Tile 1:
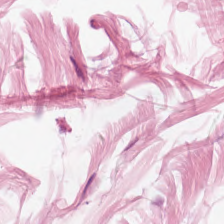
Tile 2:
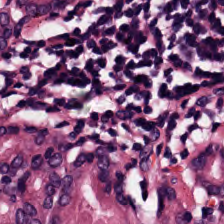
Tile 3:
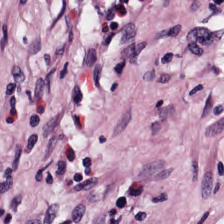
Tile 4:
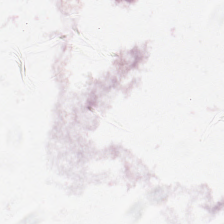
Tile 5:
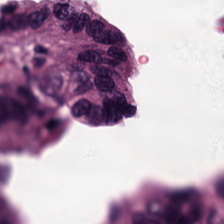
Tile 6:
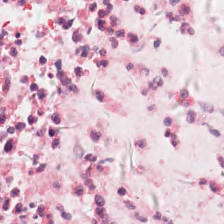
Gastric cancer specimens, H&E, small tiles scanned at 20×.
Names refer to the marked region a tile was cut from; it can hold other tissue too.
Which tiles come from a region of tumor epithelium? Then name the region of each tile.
Tile 5.
Tile 1: smooth muscle.
Tile 2: lymphocyte aggregate.
Tile 3: stroma.
Tile 4: mucin.
Tile 5: tumor epithelium.
Tile 6: debris.